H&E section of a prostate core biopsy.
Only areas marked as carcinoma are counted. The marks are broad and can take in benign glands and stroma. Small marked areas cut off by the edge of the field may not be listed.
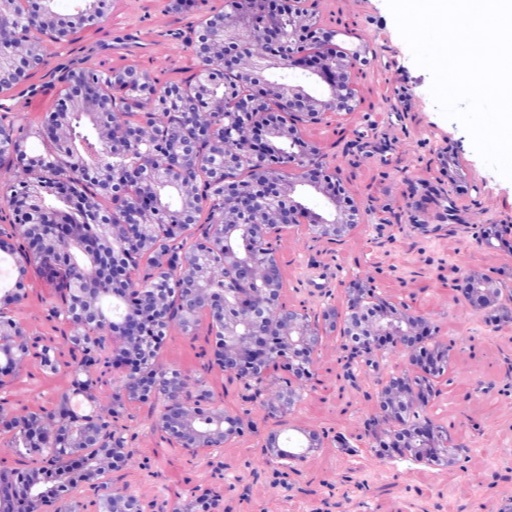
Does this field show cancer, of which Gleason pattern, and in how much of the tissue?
Yes: adenocarcinoma, Gleason pattern 4.
Pattern 4 in nearly all of the tissue.
Cribriform pattern: absent.